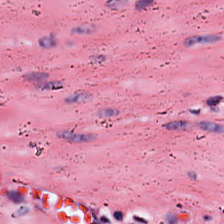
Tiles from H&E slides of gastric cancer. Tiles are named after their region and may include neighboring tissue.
Debris.
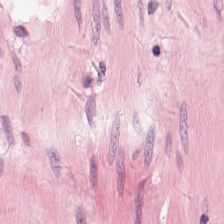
Smooth muscle.
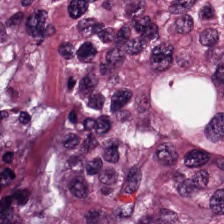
Tumor epithelium.
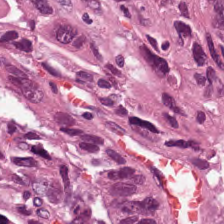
Tumor epithelium.